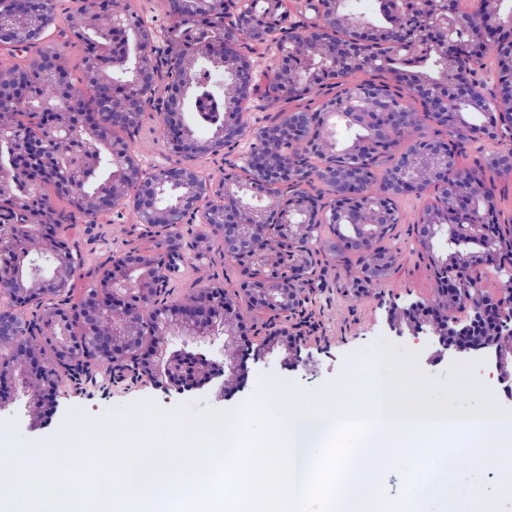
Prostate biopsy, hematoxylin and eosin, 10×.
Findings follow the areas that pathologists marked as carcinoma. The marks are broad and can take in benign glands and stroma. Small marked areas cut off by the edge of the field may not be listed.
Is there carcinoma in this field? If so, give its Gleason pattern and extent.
Yes: adenocarcinoma, Gleason pattern 3.
Pattern 3 in nearly all of the tissue.